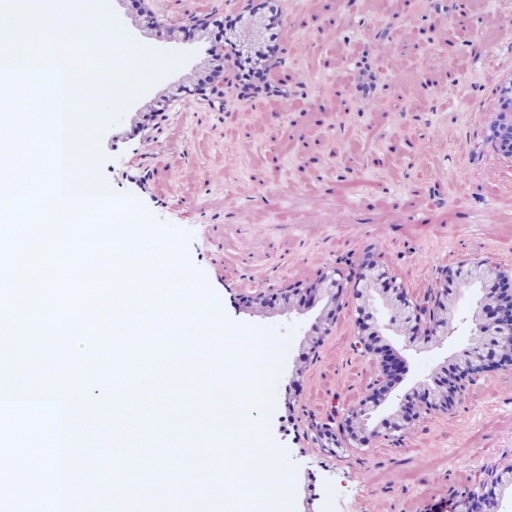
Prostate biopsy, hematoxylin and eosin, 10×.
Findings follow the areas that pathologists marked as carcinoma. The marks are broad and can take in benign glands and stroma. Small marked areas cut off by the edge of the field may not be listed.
Benign prostatic tissue; no carcinoma.